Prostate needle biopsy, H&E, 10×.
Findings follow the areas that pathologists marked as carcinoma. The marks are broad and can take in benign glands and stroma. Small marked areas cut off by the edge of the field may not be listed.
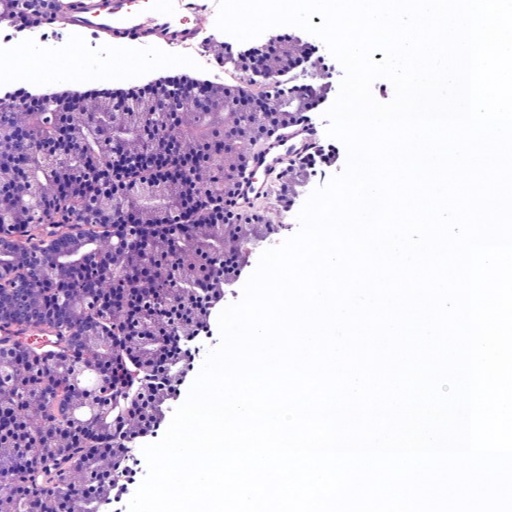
Diagnosis: adenocarcinoma of the prostate
Gleason pattern 4: about 80% of the tissue
There is a cribriform component.